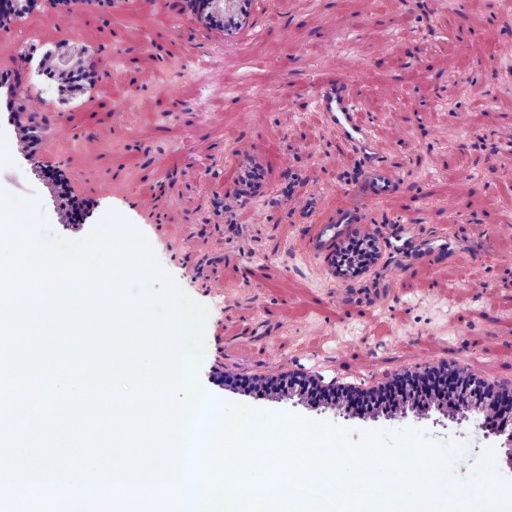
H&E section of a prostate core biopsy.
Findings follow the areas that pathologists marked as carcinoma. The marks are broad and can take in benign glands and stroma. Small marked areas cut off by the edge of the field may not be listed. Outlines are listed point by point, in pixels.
Benign prostatic tissue; no carcinoma.